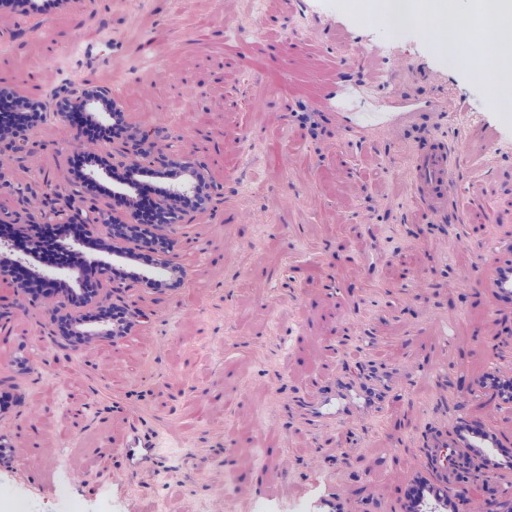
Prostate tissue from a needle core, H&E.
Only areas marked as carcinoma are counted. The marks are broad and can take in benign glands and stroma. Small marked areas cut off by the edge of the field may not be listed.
Benign prostatic tissue; no carcinoma.